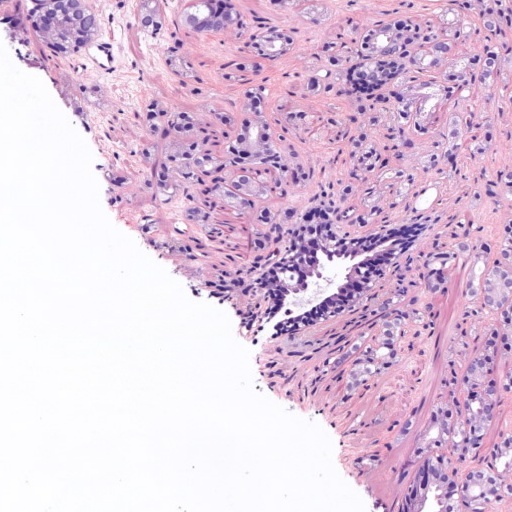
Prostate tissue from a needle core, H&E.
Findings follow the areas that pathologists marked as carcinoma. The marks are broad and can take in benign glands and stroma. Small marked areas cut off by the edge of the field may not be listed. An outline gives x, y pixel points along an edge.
Diagnosis: adenocarcinoma of the prostate
Gleason pattern 4: about 70% of the tissue
Gleason pattern 3: under 5% of the tissue
No cribriform glands.
Pattern 4:
(132, 5) (173, 90) (139, 109) (139, 173) (233, 271) (264, 265) (321, 193) (353, 230) (511, 207) (511, 0) (287, 0) (209, 66) (179, 52) (163, 0)
(511, 216) (433, 239) (401, 306) (311, 395) (371, 511) (511, 511)
Pattern 3:
(178, 8) (182, 28) (188, 34) (211, 42) (208, 36) (234, 33) (242, 28) (242, 5) (246, 0) (183, 0)